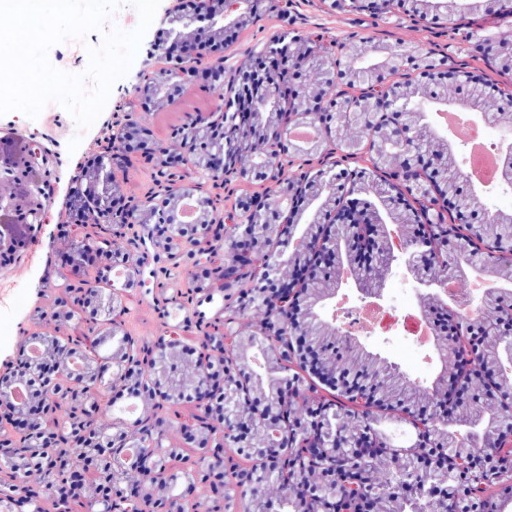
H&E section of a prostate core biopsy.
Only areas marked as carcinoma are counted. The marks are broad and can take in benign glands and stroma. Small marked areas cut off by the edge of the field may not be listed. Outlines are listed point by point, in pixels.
Adenocarcinoma, Gleason pattern 4 in nearly all of the tissue.
Pattern 4:
174,0 0,386 0,511 511,511 511,209 482,199 511,193 511,13 481,55